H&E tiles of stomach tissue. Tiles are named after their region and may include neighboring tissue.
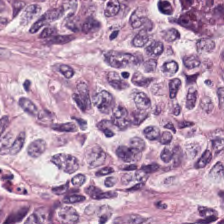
Tumor epithelium.